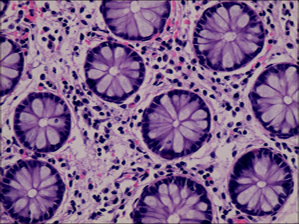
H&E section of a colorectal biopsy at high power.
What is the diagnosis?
Bland colorectal crypts without dysplasia.